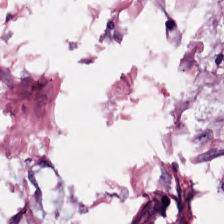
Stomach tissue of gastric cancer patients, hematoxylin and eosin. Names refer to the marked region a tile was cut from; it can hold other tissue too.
Tissue class: mucin.
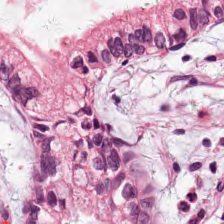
Tissue class: tumor epithelium.
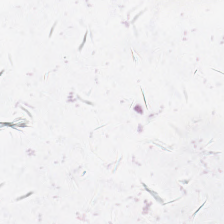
Tissue class: mucin.
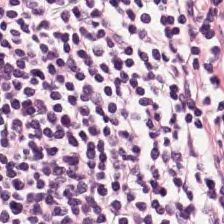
Tissue class: lymphocyte aggregate.
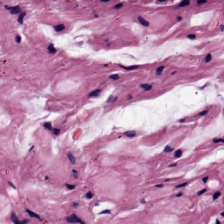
Tissue class: smooth muscle.
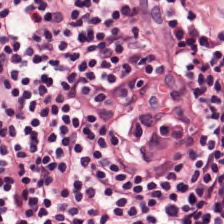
Tissue class: lymphocyte aggregate.